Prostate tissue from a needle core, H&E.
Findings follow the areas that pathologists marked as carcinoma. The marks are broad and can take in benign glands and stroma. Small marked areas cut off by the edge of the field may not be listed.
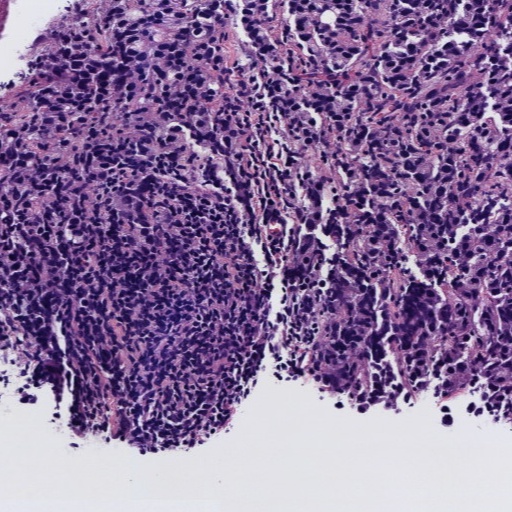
Prostatic adenocarcinoma, Gleason pattern 5 in nearly all of the tissue.